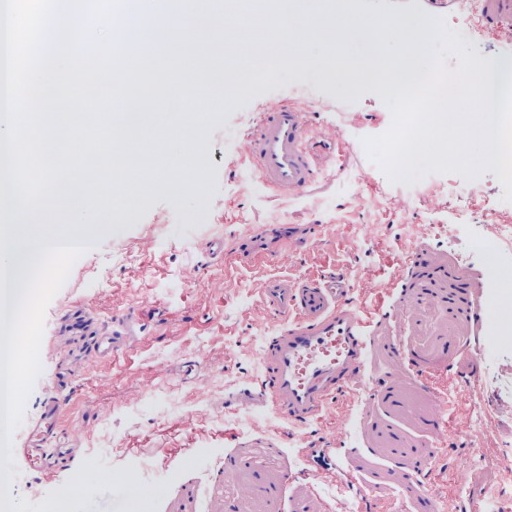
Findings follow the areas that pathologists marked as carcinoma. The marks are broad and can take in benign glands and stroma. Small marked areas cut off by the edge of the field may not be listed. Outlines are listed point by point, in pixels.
Prostate needle biopsy, H&E, 10×.
Benign prostatic tissue; no carcinoma.